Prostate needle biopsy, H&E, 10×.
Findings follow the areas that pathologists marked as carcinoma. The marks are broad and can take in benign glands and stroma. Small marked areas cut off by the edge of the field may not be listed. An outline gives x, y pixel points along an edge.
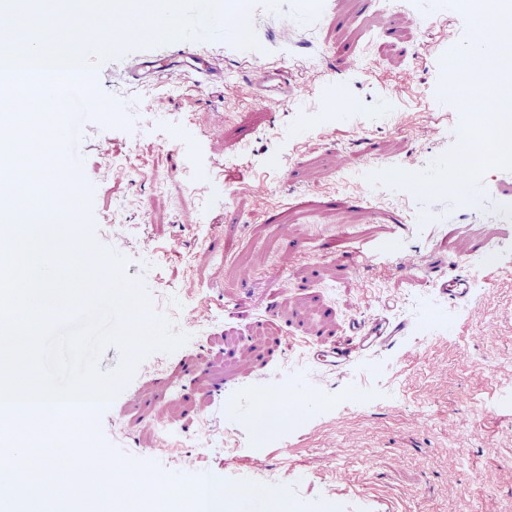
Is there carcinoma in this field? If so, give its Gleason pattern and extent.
No carcinoma. Benign prostate.